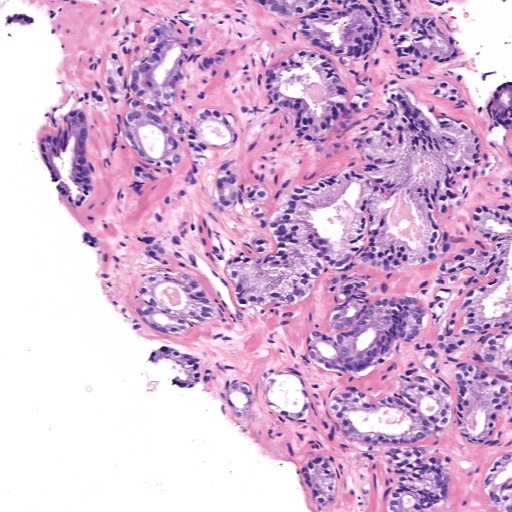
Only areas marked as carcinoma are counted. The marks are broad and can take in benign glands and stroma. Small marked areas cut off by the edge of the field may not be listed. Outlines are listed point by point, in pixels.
Prostate needle biopsy, H&E, 10×.
Adenocarcinoma, Gleason pattern 3 in about 30% of the tissue.
Pattern 3:
(199, 34) (165, 35) (160, 42) (152, 44) (147, 57) (131, 68) (128, 78) (130, 105) (124, 118) (94, 119) (73, 107) (63, 115) (61, 125) (54, 133) (40, 135) (42, 160) (71, 207) (84, 207) (92, 200) (95, 193) (93, 175) (98, 159) (118, 144) (130, 145) (136, 156) (162, 171) (170, 172) (179, 167) (183, 161) (182, 144) (169, 128) (171, 120) (186, 120) (187, 152) (197, 164) (205, 167) (217, 151) (228, 151) (238, 145) (239, 139) (234, 136) (237, 127) (231, 122) (231, 115) (218, 106) (200, 106) (188, 116) (177, 108) (177, 88) (186, 76) (186, 60) (205, 48)
(141, 282) (138, 309) (153, 330) (174, 335) (196, 330) (220, 340) (229, 360) (229, 401) (237, 412) (250, 412) (261, 402) (284, 419) (328, 425) (359, 445) (420, 444) (453, 420) (464, 441) (492, 445) (481, 489) (494, 511) (511, 511) (509, 383) (473, 361) (459, 360) (452, 369) (454, 403) (434, 387) (402, 380) (385, 361) (392, 340) (416, 340) (423, 333) (428, 312) (420, 295) (394, 292) (371, 302) (362, 290) (370, 285) (364, 279) (346, 279) (329, 327) (312, 331) (300, 359) (285, 367) (228, 318) (190, 272) (157, 271)
(405, 0) (255, 0) (299, 34) (296, 51) (268, 62) (264, 85) (268, 100) (293, 119) (296, 141) (331, 138) (350, 96) (338, 62) (369, 53) (382, 32) (402, 27) (411, 17)